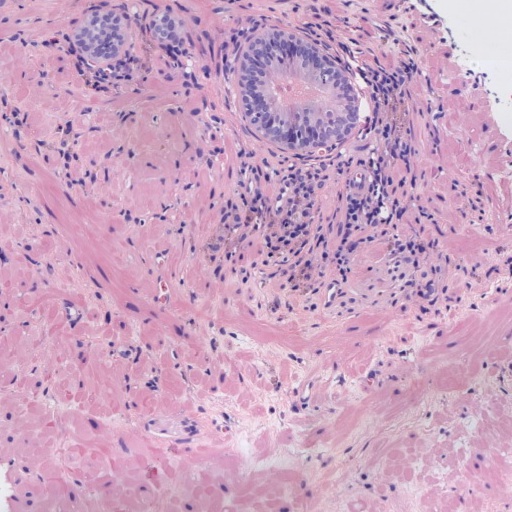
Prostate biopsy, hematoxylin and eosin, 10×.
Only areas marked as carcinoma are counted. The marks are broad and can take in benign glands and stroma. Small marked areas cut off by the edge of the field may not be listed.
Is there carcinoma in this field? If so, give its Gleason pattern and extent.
Benign prostatic tissue; no carcinoma.